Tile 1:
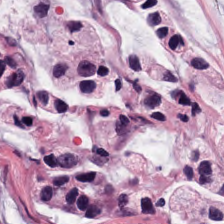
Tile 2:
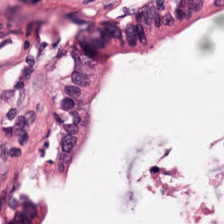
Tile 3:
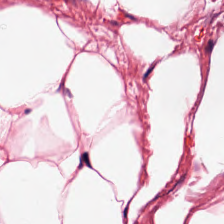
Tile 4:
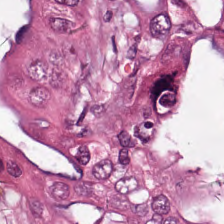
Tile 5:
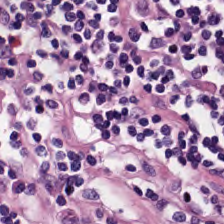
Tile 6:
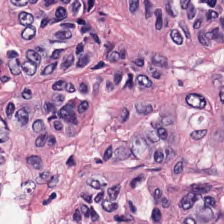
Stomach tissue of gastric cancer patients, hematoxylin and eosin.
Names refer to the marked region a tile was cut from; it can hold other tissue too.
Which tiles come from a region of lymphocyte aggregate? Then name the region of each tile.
Tile 5.
Tile 1: tumor epithelium.
Tile 2: normal mucosa.
Tile 3: adipose tissue.
Tile 4: tumor epithelium.
Tile 5: lymphocyte aggregate.
Tile 6: tumor epithelium.